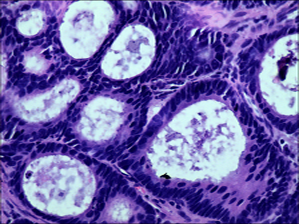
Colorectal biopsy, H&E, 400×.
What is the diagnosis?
Colorectal adenocarcinoma.